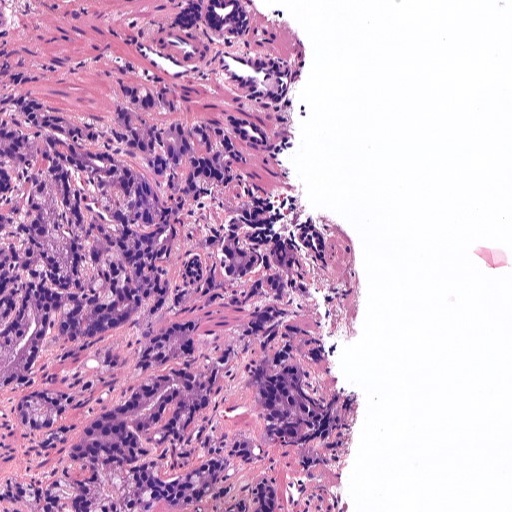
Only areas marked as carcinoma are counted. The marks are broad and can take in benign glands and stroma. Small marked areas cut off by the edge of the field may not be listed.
Prostate biopsy, hematoxylin and eosin, 10×.
Adenocarcinoma of the prostate, Gleason pattern 4 in about 80% of the tissue.
No cribriform glands.